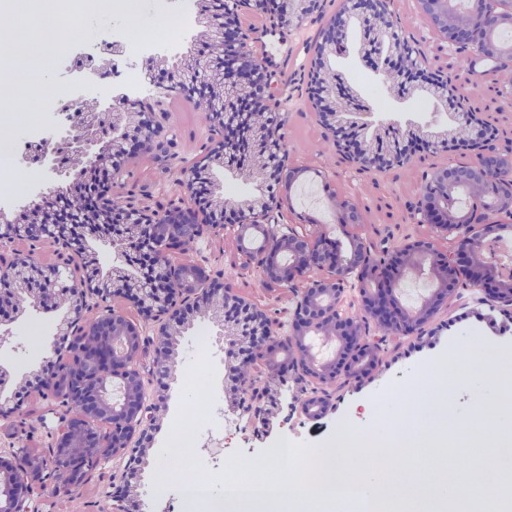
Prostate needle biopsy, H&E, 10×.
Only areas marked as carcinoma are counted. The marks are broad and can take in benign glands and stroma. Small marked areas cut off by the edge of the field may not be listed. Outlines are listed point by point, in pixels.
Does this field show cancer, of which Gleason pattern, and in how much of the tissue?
Yes: prostatic adenocarcinoma, Gleason pattern 3.
Pattern 3 in about 40% of the tissue.
Pattern 3:
511,0 399,0 430,52 485,107 495,145 393,186 364,188 350,176 293,66 293,169 258,220 225,232 216,257 138,316 86,316 55,374 40,443 26,453 0,444 0,511 76,502 120,470 141,354 176,295 200,280 235,277 271,304 276,333 245,381 247,399 287,400 305,431 324,430 341,409 361,342 394,341 456,302 511,310 511,41 498,41 511,31